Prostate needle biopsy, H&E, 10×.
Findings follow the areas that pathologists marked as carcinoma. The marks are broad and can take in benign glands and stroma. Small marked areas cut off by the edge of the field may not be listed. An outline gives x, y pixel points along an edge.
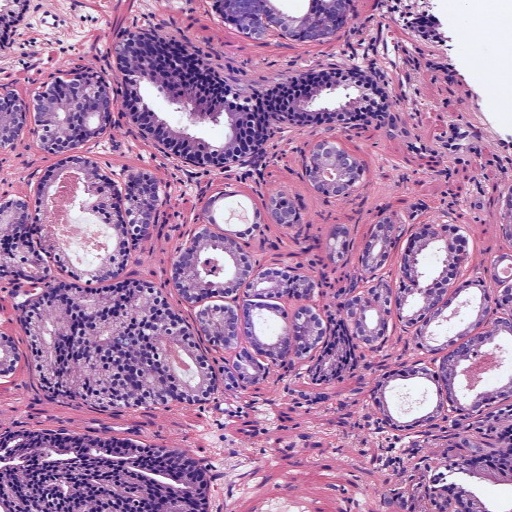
Adenocarcinoma of the prostate, Gleason pattern 3 in about 30% and pattern 4 in about 15% of the tissue.
Pattern 3:
(184, 208) (170, 243) (182, 303) (261, 404) (389, 438) (464, 421) (452, 429) (511, 392) (511, 170) (488, 178) (472, 216) (417, 227) (329, 132)
Pattern 4:
(161, 288) (124, 278) (19, 300) (42, 397) (0, 424) (0, 511) (217, 511) (210, 454) (155, 419) (214, 402) (226, 378)